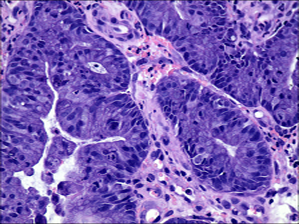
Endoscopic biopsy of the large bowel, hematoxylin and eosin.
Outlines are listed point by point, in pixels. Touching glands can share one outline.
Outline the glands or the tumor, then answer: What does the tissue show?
Glands:
37,0 0,89 0,223 134,223 128,183 148,131 125,93 126,58 66,0
124,0 148,31 166,38 214,85 247,106 262,105 280,125 298,122 298,12 262,45 240,49 226,0
161,78 156,84 158,103 190,156 194,174 214,189 233,194 266,189 272,174 270,155 256,125 238,107 182,74
High-grade intraepithelial neoplasia.